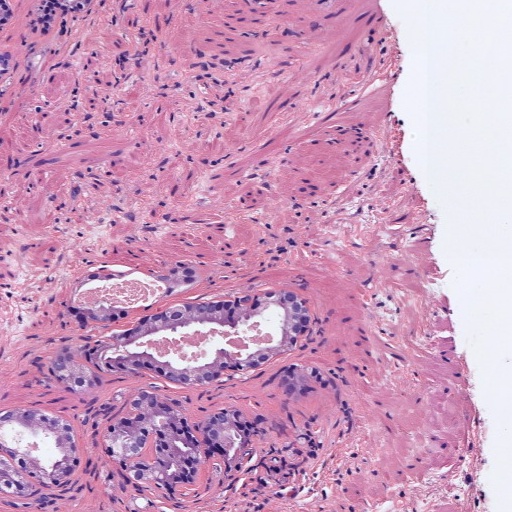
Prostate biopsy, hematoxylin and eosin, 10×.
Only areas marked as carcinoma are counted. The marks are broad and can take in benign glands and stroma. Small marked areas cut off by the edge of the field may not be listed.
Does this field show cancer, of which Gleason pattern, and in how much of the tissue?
Yes: adenocarcinoma, Gleason pattern 3.
Pattern 3 in about 40% of the tissue.